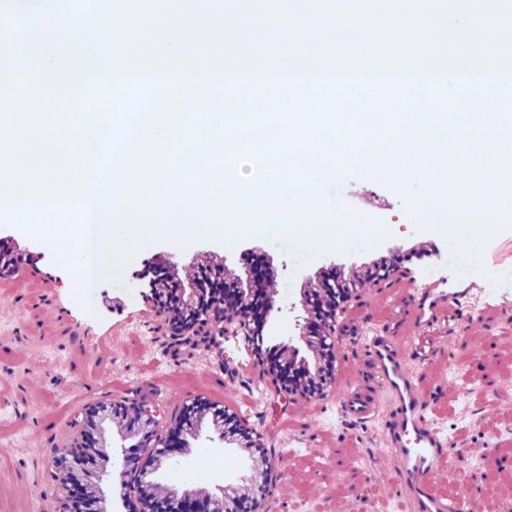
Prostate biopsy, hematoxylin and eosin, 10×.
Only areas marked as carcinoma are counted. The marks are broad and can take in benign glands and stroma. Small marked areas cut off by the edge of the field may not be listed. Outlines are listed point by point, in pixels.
No carcinoma. Benign prostate.